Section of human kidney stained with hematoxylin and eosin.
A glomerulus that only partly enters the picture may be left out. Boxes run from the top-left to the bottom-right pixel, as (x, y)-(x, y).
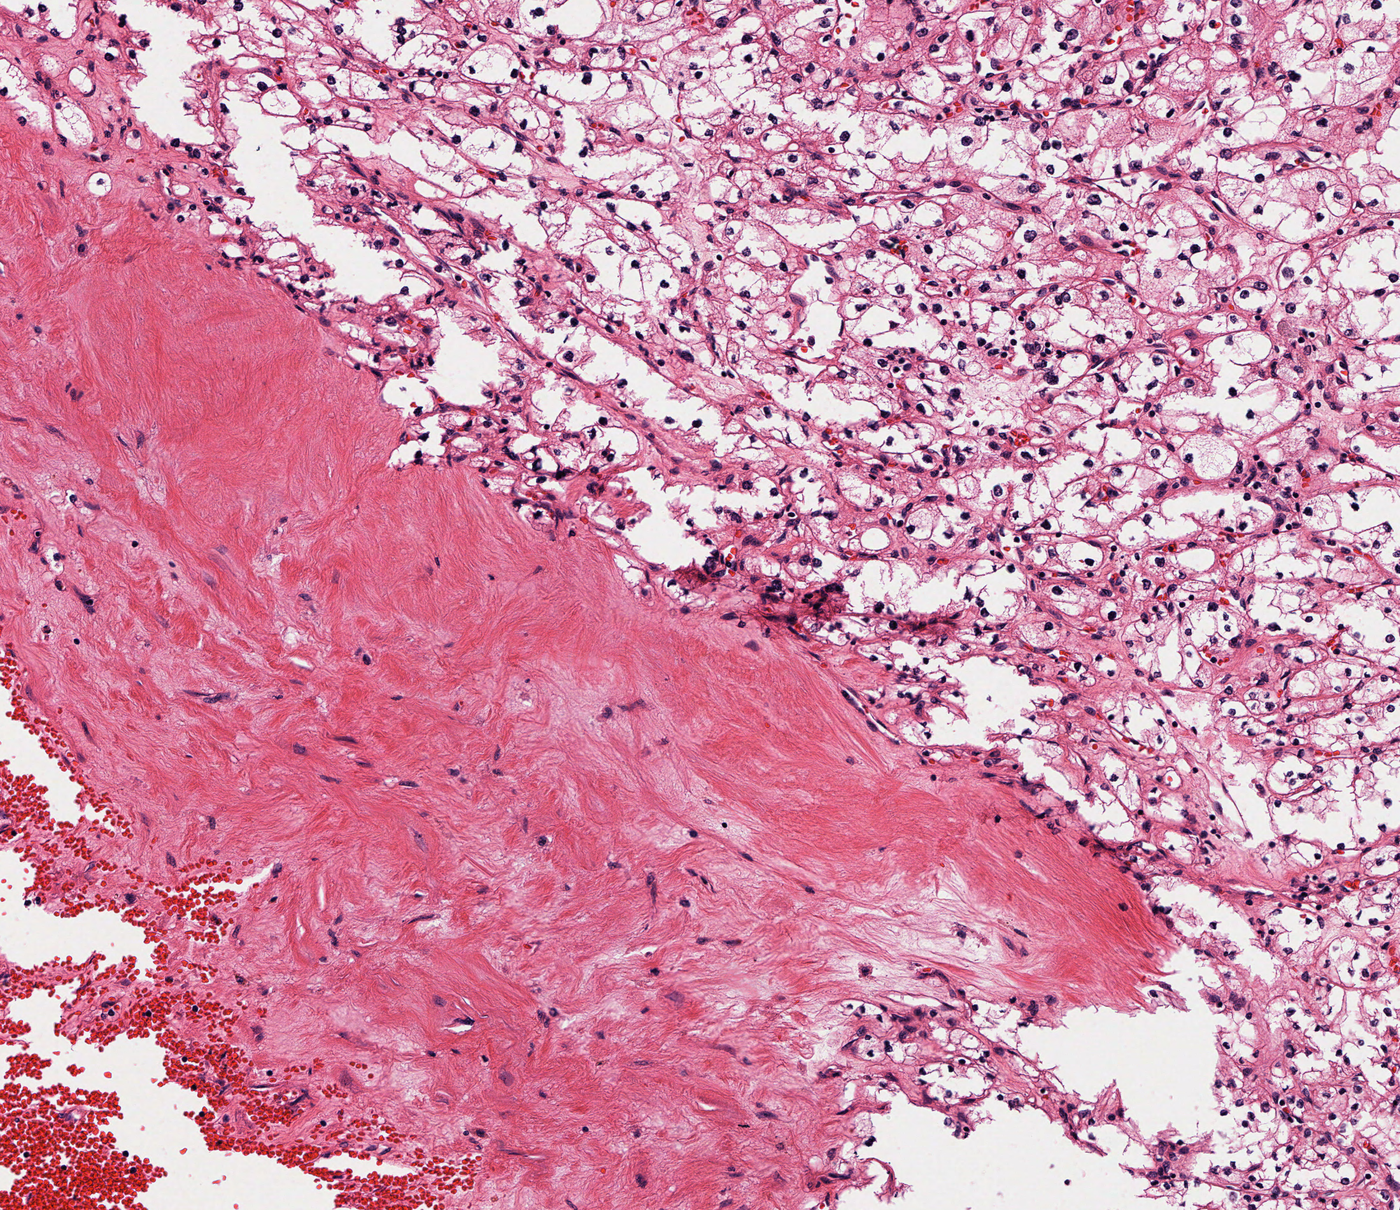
This field holds no glomerulus.